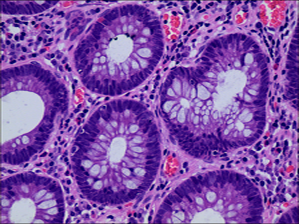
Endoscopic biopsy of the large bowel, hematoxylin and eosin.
Diagnosis: low-grade dysplasia (intraepithelial neoplasia).